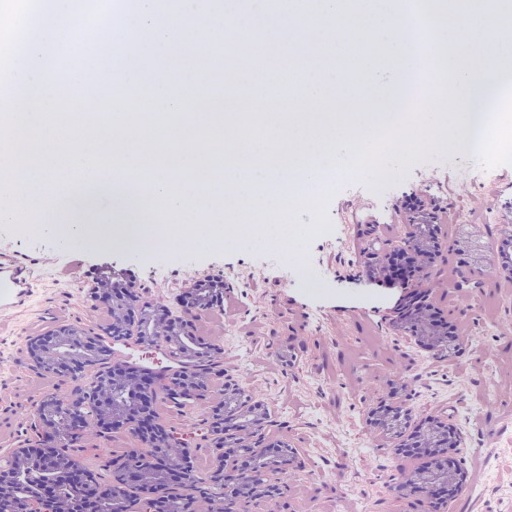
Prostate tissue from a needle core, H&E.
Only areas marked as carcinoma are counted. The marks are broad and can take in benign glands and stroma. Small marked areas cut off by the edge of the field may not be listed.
Diagnosis: adenocarcinoma of the prostate
Gleason pattern 4: about 55% of the tissue